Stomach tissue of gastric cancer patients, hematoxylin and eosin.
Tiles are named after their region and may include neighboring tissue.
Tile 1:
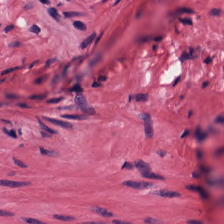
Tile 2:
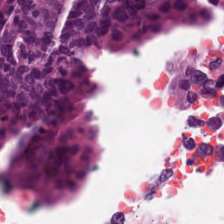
Tile 1: smooth muscle.
Tile 2: tumor epithelium.